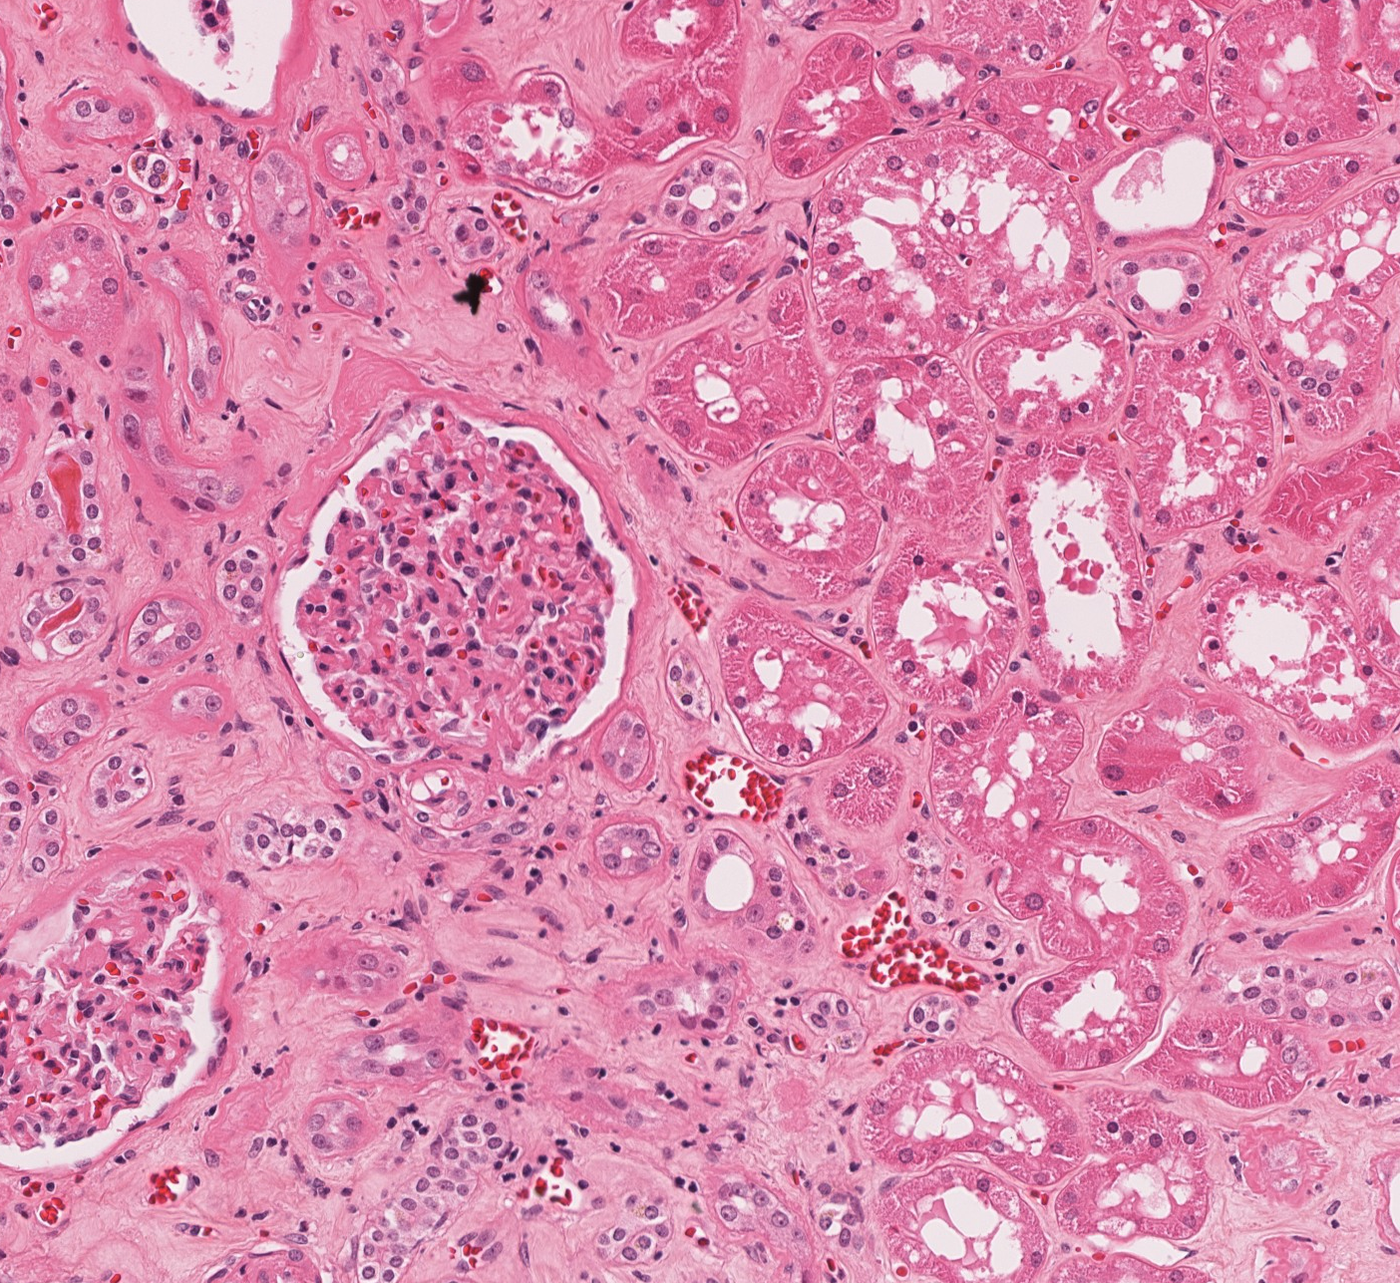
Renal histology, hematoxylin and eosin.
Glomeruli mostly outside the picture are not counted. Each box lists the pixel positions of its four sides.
2 glomeruli, none sclerotic.
Non-sclerosed:
- left=0, top=851, right=228, bottom=1181 (cut by the edge)
- left=263, top=385, right=663, bottom=788